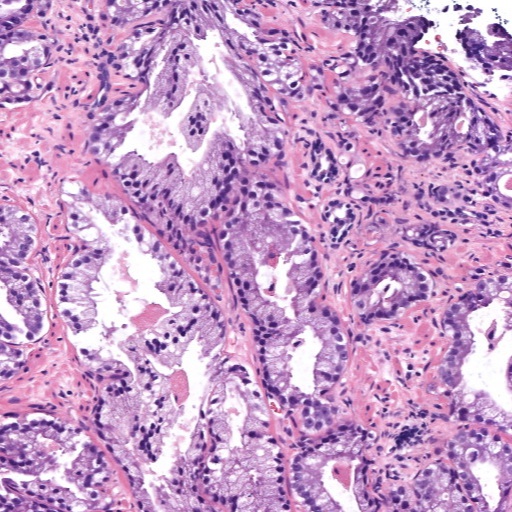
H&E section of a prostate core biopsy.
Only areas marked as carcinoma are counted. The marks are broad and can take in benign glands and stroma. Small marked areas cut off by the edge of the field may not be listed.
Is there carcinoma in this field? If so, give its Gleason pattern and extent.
Yes: adenocarcinoma of the prostate, Gleason pattern 3.
Pattern 3 in about 5% of the tissue.